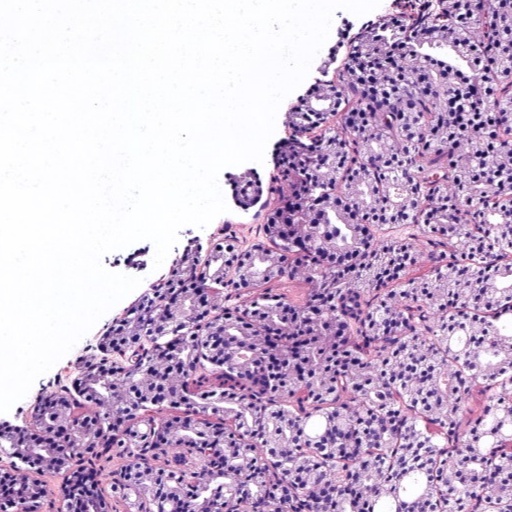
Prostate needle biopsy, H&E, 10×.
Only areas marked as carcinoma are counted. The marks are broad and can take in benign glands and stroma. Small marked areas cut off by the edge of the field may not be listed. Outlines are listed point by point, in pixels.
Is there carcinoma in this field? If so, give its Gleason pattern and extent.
Yes: prostatic adenocarcinoma, Gleason pattern 4.
Pattern 4 in nearly all of the tissue.
No cribriform glands.
Pattern 4:
511,0 418,0 76,371 0,511 511,511